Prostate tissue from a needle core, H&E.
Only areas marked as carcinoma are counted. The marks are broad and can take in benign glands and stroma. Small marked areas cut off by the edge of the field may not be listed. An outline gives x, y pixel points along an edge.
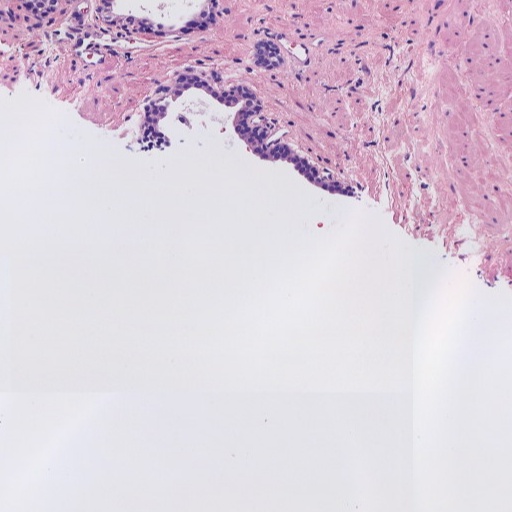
No carcinoma. Benign prostate.